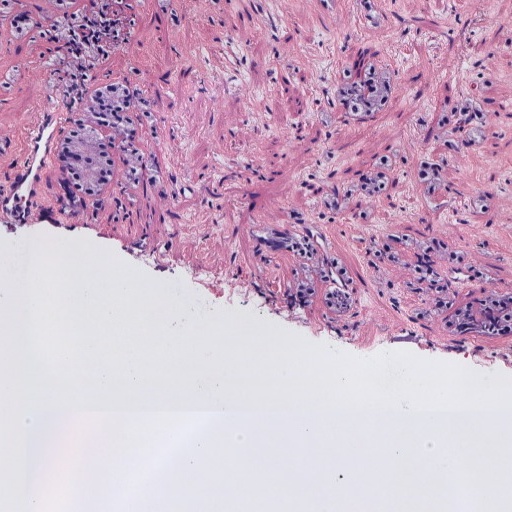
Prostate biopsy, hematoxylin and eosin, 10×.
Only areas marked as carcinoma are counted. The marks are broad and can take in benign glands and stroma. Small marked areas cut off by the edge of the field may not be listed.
Adenocarcinoma of the prostate, Gleason pattern 5 in about 35% of the tissue.